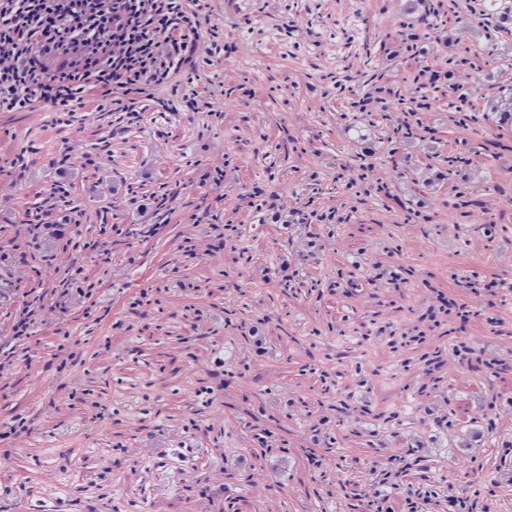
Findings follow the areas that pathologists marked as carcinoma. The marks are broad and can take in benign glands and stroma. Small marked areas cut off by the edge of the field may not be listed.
H&E section of a prostate core biopsy.
Adenocarcinoma of the prostate, Gleason pattern 5 in nearly all of the tissue.